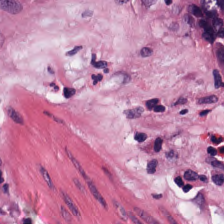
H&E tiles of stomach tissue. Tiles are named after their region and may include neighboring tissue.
Region of smooth muscle.
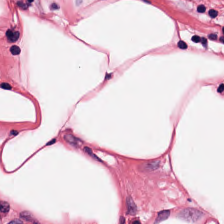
Region of adipose tissue.
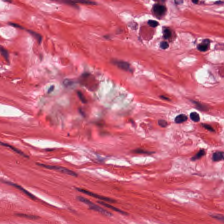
Region of smooth muscle.
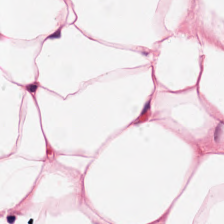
Region of adipose tissue.